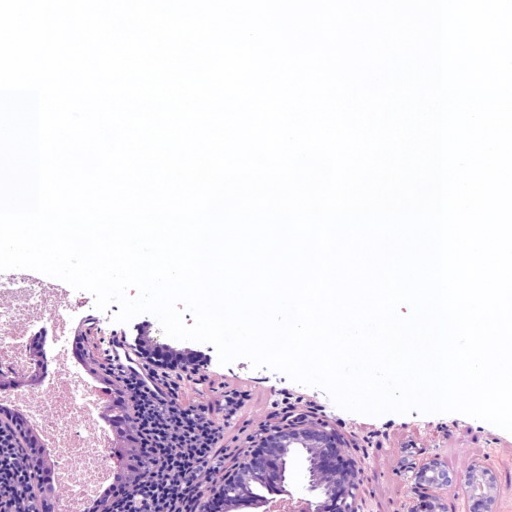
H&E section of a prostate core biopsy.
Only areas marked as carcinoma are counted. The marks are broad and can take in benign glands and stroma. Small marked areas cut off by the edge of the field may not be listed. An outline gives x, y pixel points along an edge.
Adenocarcinoma of the prostate, Gleason pattern 3 in about 5% of the tissue.
Pattern 3:
398,510 500,511 505,499 505,483 500,468 491,459 472,462 456,470 450,459 430,458 414,472 414,487